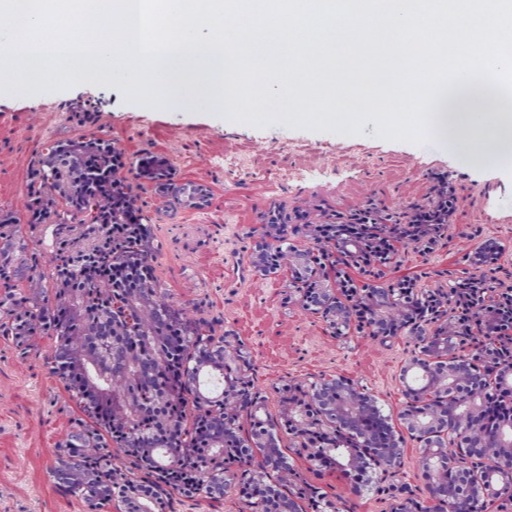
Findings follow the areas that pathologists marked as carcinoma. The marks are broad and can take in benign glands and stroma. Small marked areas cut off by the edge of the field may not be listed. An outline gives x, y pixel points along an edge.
Prostate biopsy, hematoxylin and eosin, 10×.
Prostatic adenocarcinoma, Gleason pattern 4 in about 85% of the tissue.
Pattern 4:
25,155 0,210 0,362 45,421 41,493 76,511 511,511 511,228 476,214 462,171 422,168 415,203 303,182 229,209 216,171 136,141 118,95